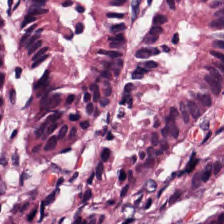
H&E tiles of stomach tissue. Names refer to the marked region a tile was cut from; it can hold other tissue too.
Tissue type: tumor epithelium.
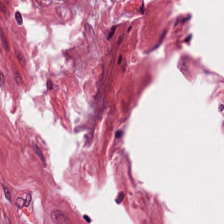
Tissue type: muscle.
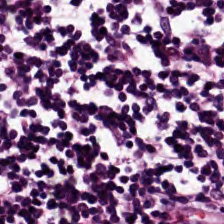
Tissue type: lymphocyte aggregate.
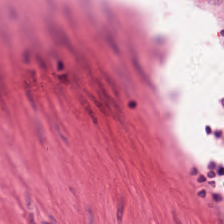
Tissue type: muscle.